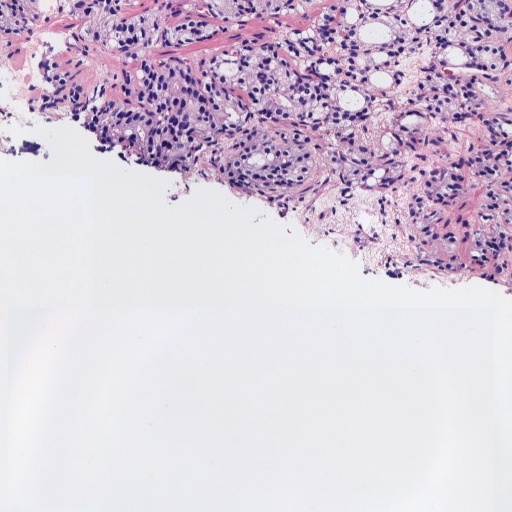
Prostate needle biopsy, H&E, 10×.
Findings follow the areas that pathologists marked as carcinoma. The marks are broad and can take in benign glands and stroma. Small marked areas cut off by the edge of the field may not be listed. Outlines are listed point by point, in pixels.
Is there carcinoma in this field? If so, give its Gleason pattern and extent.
Yes: adenocarcinoma of the prostate, Gleason pattern 4.
Pattern 4 in about 80% of the tissue.
No cribriform glands.
Pattern 4:
0,0 4,44 107,78 118,128 286,162 359,231 511,276 511,0